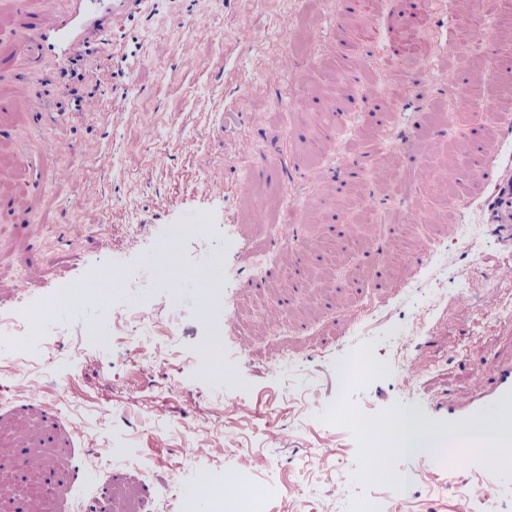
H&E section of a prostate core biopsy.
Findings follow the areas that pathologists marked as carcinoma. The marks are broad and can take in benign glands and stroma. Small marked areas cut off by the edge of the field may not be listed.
Benign prostatic tissue; no carcinoma.